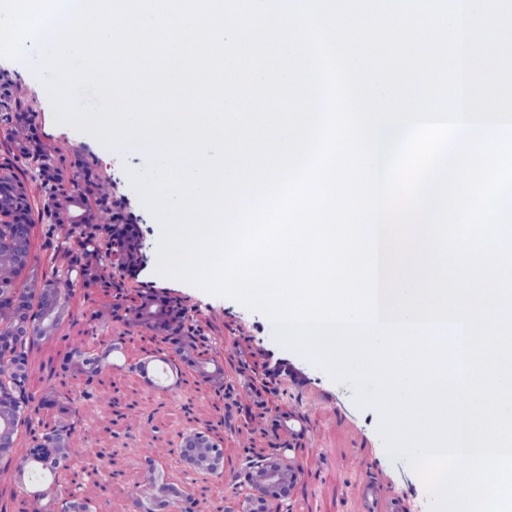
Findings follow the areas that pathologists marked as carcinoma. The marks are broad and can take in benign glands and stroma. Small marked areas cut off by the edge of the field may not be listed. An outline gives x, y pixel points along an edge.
H&E section of a prostate core biopsy.
Diagnosis: adenocarcinoma
Gleason pattern 4: about 85% of the tissue
Pattern 4:
0,121 0,511 328,511 329,495 332,511 263,342 150,278 148,220